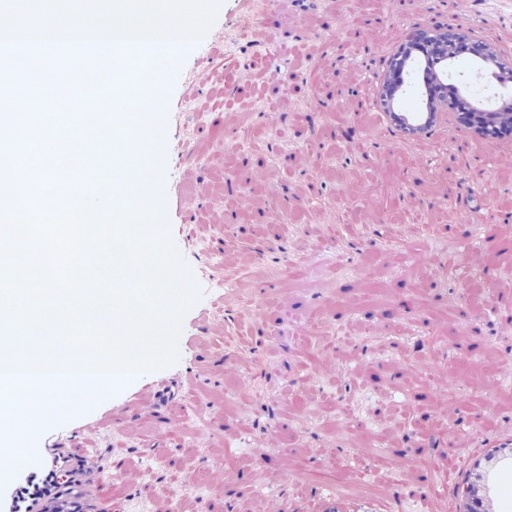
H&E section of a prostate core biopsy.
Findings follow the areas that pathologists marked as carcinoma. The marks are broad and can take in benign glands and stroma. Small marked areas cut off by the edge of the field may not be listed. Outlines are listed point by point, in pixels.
Benign prostatic tissue; no carcinoma.